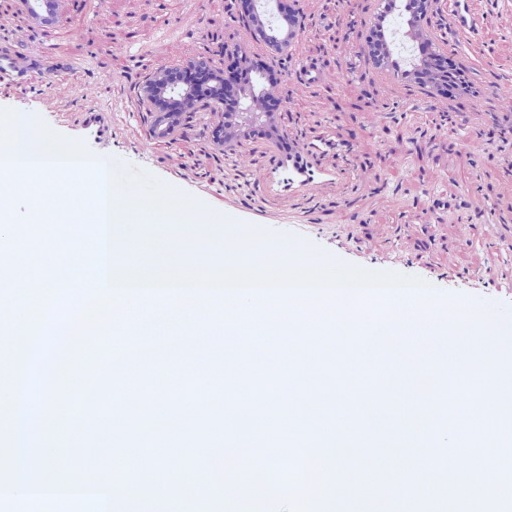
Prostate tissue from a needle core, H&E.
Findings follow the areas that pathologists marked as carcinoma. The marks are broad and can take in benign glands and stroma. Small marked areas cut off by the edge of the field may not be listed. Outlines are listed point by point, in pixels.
Benign prostatic tissue; no carcinoma.